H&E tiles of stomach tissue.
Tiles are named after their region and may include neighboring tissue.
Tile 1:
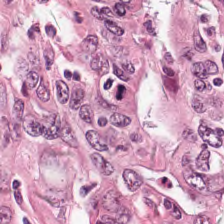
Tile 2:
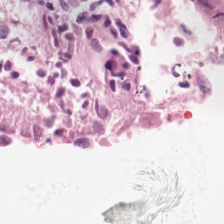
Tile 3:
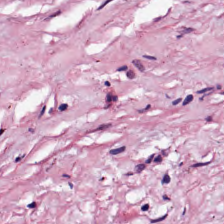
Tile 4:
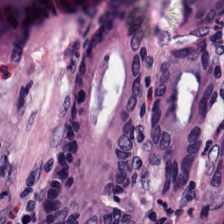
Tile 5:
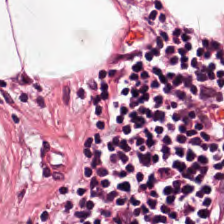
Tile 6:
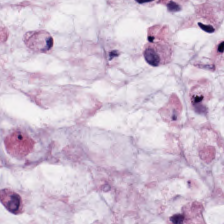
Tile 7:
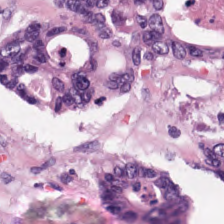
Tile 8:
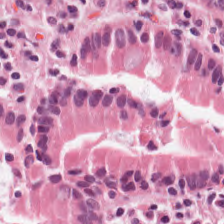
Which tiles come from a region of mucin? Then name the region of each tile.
Tile 6.
Tile 1: tumor epithelium.
Tile 2: debris.
Tile 3: stroma.
Tile 4: tumor epithelium.
Tile 5: lymphocyte aggregate.
Tile 6: mucin.
Tile 7: tumor epithelium.
Tile 8: normal gastric mucosa.